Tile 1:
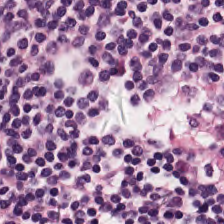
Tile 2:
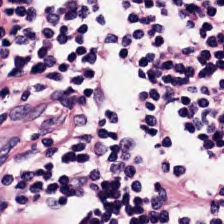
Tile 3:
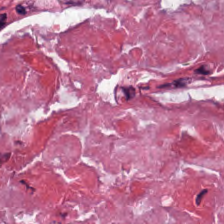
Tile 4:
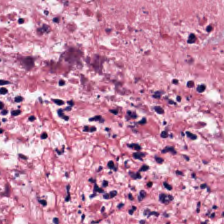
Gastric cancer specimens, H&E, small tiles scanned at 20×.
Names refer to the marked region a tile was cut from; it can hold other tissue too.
Tile 1: lymphocyte aggregate.
Tile 2: lymphocyte aggregate.
Tile 3: debris.
Tile 4: debris.